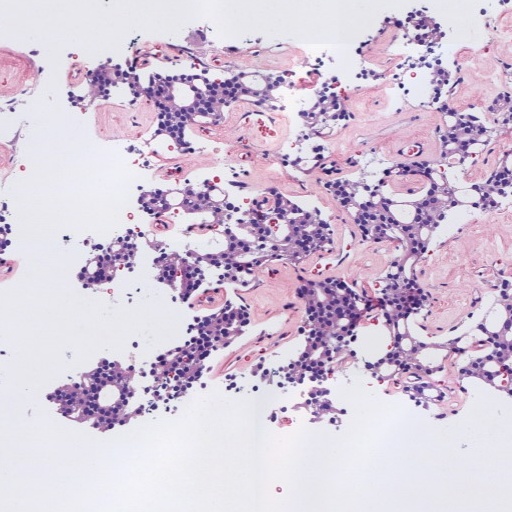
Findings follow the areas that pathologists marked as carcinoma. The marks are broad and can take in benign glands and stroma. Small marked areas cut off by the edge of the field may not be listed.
Prostate biopsy, hematoxylin and eosin, 10×.
Adenocarcinoma of the prostate, Gleason pattern 4 in about 90% of the tissue.
Cribriform glands are present.